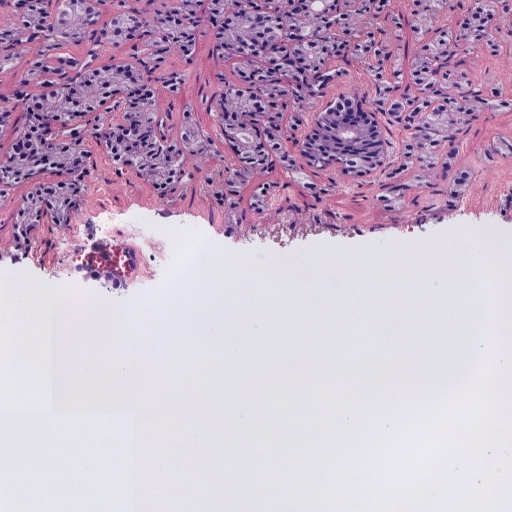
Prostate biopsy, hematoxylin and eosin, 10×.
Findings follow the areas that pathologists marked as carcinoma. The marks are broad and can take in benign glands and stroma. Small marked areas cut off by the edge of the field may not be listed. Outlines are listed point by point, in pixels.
Adenocarcinoma of the prostate, Gleason pattern 5 in about 80% of the tissue.
Pattern 5:
0,0 0,199 45,180 3,224 16,259 44,218 58,233 75,212 90,141 169,212 199,165 198,191 235,235 249,182 251,219 288,182 320,202 307,172 340,170 376,185 380,219 412,200 407,225 420,226 511,159 511,136 458,154 511,109 511,0